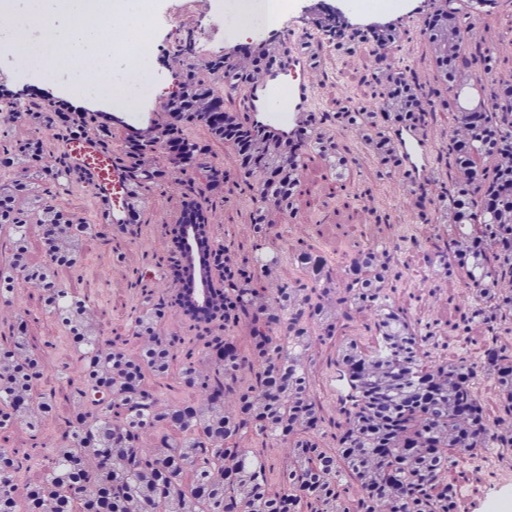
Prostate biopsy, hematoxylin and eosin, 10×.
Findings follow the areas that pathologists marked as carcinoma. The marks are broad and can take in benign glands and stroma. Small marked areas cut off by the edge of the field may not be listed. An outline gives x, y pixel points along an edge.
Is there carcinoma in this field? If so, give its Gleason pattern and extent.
Yes: prostatic adenocarcinoma, Gleason patterns 5 and 4.
Pattern 5 in about 65% and pattern 4 in about 20% of the tissue.
Pattern 5:
0,103 0,511 457,511 447,475 502,437 461,359 430,362 391,257 230,248 253,201 297,223 287,148 180,73 148,116 164,146; excluding 190,196 202,201 207,216 217,229 217,240 231,247 218,250 214,256 210,317 198,324 185,322 176,312 176,301 183,289 184,260 175,240 172,213 177,200
Pattern 4:
205,64 241,86 285,69 316,87 312,167 347,190 374,172 410,242 428,244 427,309 463,323 464,368 511,423 511,0 453,2 374,33 279,24